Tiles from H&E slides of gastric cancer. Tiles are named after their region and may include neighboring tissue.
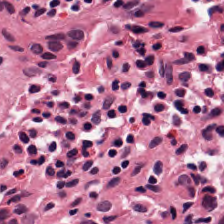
Lymphocyte aggregate.
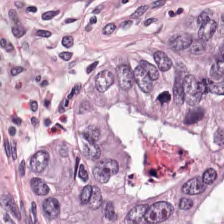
Tumor epithelium.
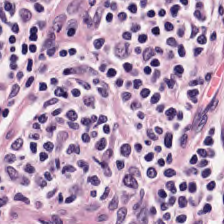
Lymphocyte aggregate.
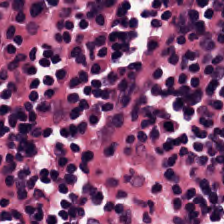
Lymphocyte aggregate.